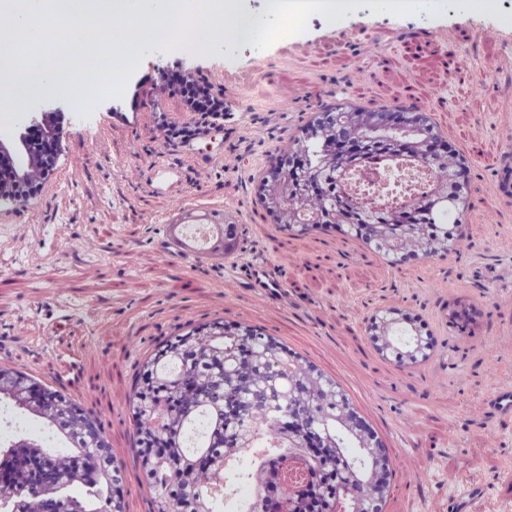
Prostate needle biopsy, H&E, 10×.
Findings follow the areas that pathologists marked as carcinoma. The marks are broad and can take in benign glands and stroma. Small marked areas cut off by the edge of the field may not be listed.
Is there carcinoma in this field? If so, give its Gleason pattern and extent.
Yes: adenocarcinoma of the prostate, Gleason patterns 4 and 3.
Pattern 4 in about 35% and pattern 3 in under 5% of the tissue.
There is a cribriform component.